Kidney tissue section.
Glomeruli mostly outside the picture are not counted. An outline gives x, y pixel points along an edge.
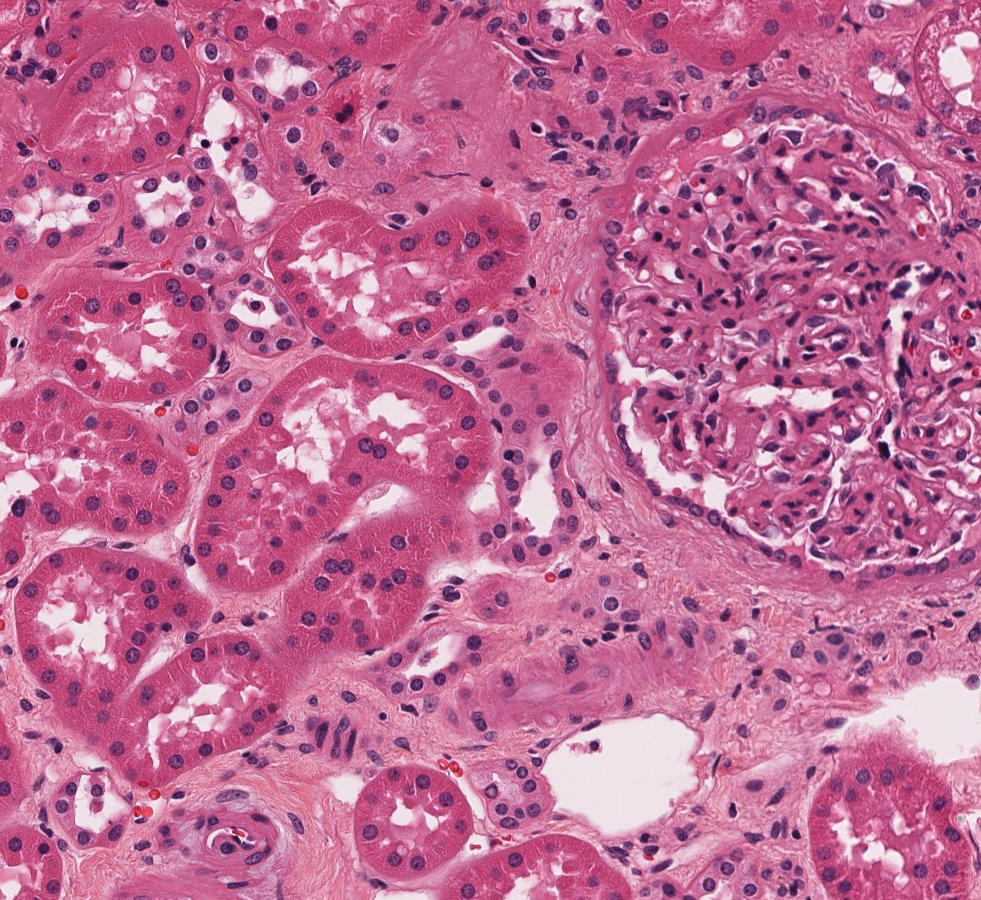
Non-sclerosed glomerulus: 833,93 719,120 613,186 578,313 593,435 622,499 717,575 847,593 980,550 980,202 895,122 (cut by the edge)
One non-sclerosed glomerulus.